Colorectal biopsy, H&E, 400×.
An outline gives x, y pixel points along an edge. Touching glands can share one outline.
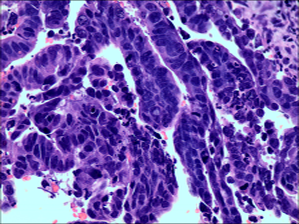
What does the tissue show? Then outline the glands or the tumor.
Colorectal adenocarcinoma.
Tumor epithelium:
0,0 3,210 15,177 72,169 92,218 109,223 124,208 126,223 156,223 177,185 155,131 173,126 207,223 240,223 232,182 298,223 298,87 276,78 229,0 174,2 191,29 210,19 229,32 245,66 218,43 185,45 159,0 128,0 139,22 116,0 87,0 64,44 15,67 39,31 67,28 68,0; excluding 263,108 266,106 270,109 275,109 281,111 287,117 291,119 294,126 291,128 285,129 284,130 285,134 281,137 277,135 278,132 277,128 273,122 264,115; excluding 42,90 40,93 35,96 31,96 30,102 26,106 22,105 20,106 18,110 15,110 13,108 16,103 18,94 22,89 38,88; excluding 207,84 210,90 216,93 226,104 236,108 243,122 250,126 253,125 258,132 263,131 267,134 268,151 276,158 273,165 266,164 261,159 260,152 253,146 250,137 243,130 234,133 231,125 225,126 219,121 206,94 205,87; excluding 104,44 111,41 122,51 126,64 135,81 135,94 133,94 128,89 121,71 122,67 119,64 112,66 108,63 107,60 95,56 95,53